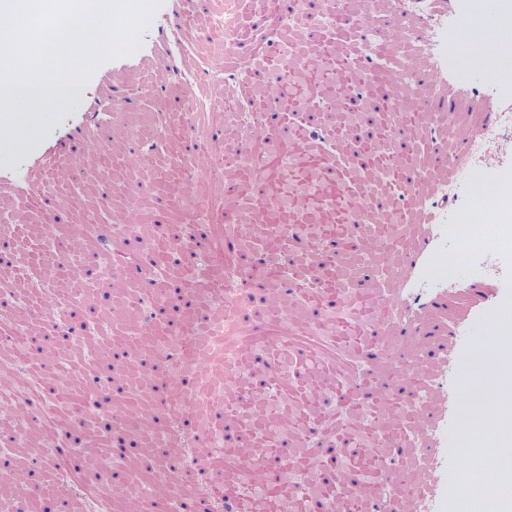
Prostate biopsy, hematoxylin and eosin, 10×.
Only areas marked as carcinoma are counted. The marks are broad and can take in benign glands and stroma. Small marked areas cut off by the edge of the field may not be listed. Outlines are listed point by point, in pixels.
Benign prostatic tissue; no carcinoma.